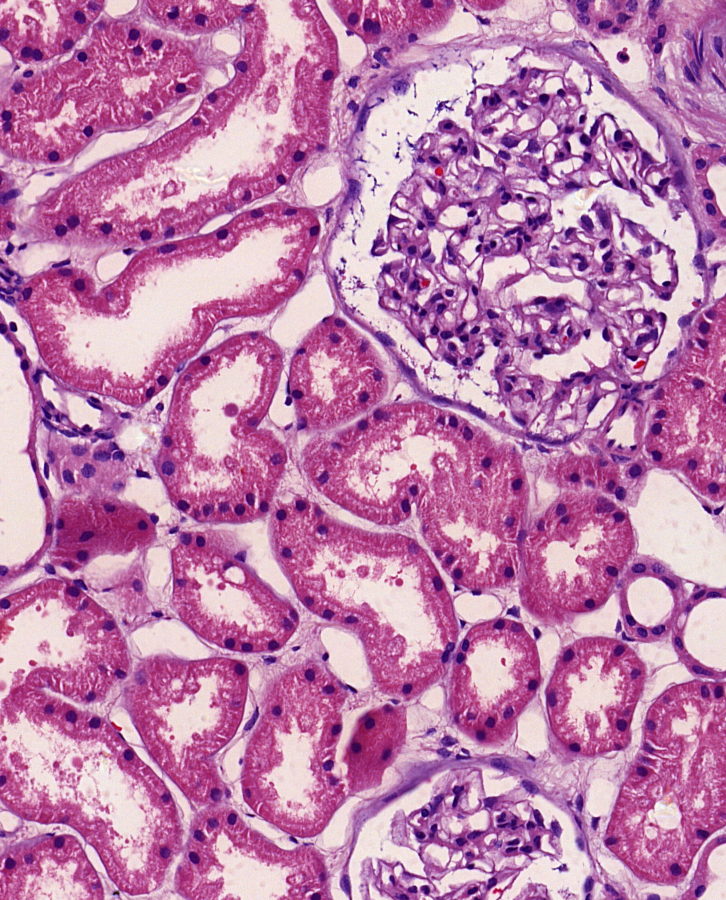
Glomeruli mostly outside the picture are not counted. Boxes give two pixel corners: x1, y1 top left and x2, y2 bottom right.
Section of human kidney.
2 glomeruli, none sclerotic.
Non-sclerosed:
- x1=313 y1=729 x2=595 y2=899 (cut by the edge)
- x1=325 y1=9 x2=725 y2=477